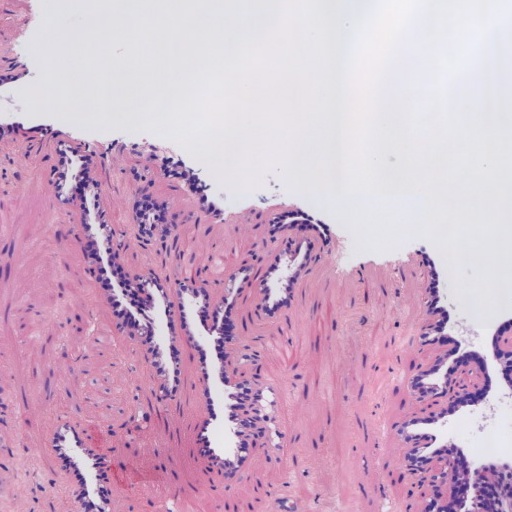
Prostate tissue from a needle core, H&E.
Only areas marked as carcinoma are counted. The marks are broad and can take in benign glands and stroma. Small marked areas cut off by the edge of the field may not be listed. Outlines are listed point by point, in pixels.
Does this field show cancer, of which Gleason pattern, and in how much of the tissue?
Benign prostatic tissue; no carcinoma.